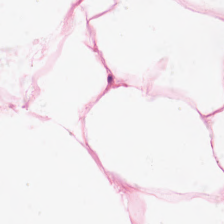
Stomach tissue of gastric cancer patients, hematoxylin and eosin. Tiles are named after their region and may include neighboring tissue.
Region of adipose tissue.
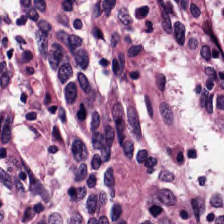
Region of tumor epithelium.